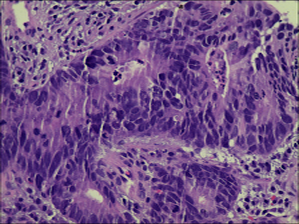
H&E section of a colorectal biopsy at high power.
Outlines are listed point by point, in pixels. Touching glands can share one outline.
Tumor:
298,28 264,0 188,0 35,90 8,77 0,41 0,171 16,158 77,223 227,223 240,188 199,150 276,152 298,115
The findings are those of colorectal adenocarcinoma.